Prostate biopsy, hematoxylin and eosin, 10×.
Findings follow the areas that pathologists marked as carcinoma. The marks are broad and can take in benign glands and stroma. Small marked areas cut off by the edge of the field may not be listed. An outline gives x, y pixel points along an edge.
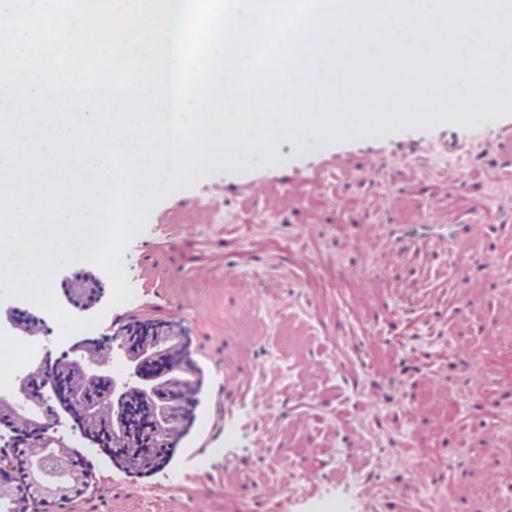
No carcinoma. Benign prostate.